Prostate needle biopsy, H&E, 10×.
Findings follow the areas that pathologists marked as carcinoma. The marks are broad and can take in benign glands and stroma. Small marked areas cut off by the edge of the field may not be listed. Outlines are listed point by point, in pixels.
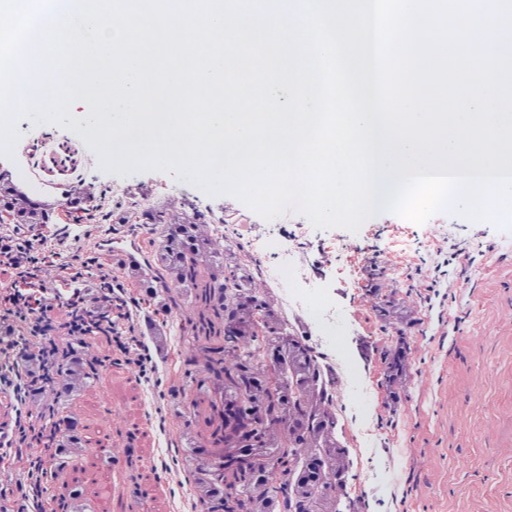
Adenocarcinoma, Gleason pattern 5 in about 50% of the tissue.
Pattern 5:
(0, 239) (0, 511) (343, 511) (325, 417) (201, 292) (210, 266) (183, 284) (129, 230) (76, 222)